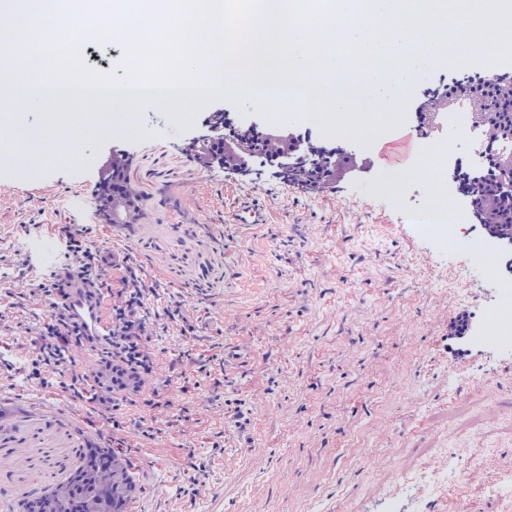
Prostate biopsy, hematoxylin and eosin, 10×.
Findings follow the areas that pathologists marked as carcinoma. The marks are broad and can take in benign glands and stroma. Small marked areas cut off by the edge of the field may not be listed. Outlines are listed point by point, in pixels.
Adenocarcinoma of the prostate, Gleason pattern 3 in about 15% of the tissue.
Pattern 3:
106,149 95,175 84,181 82,230 104,277 104,319 94,347 62,388 71,453 28,502 2,511 143,511 152,494 135,430 159,398 170,352 170,308 161,260 141,210 170,193 151,170